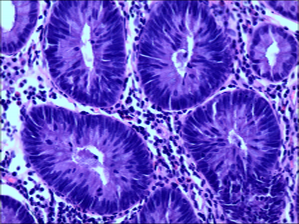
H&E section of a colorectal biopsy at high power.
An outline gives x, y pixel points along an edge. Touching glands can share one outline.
This is low-grade intraepithelial neoplasia.
Epithelium:
36,0 0,2 0,52 10,52 24,44 34,25
0,196 0,223 35,223 26,208 18,201 8,196
26,117 21,134 35,171 81,208 113,213 143,196 152,169 132,128 114,117 46,107
59,0 47,25 45,52 54,82 83,104 114,102 123,72 122,18 114,2
201,222 196,218 189,204 178,193 163,188 157,190 145,205 122,223
197,0 163,0 137,45 145,93 165,109 202,101 232,68 225,34
190,111 183,130 201,171 220,192 227,223 276,223 287,179 276,158 279,130 267,102 252,91 230,91
269,24 256,30 251,43 251,60 259,74 271,80 279,80 295,63 295,41 280,27